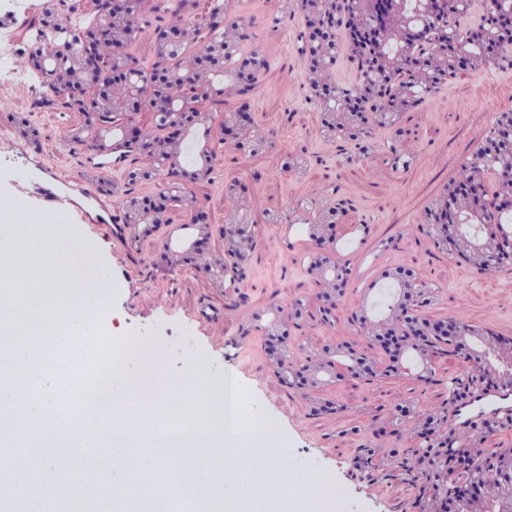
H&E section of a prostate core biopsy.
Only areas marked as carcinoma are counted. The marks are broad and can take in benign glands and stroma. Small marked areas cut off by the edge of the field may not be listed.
Prostatic adenocarcinoma, Gleason pattern 4 in about 75% of the tissue.